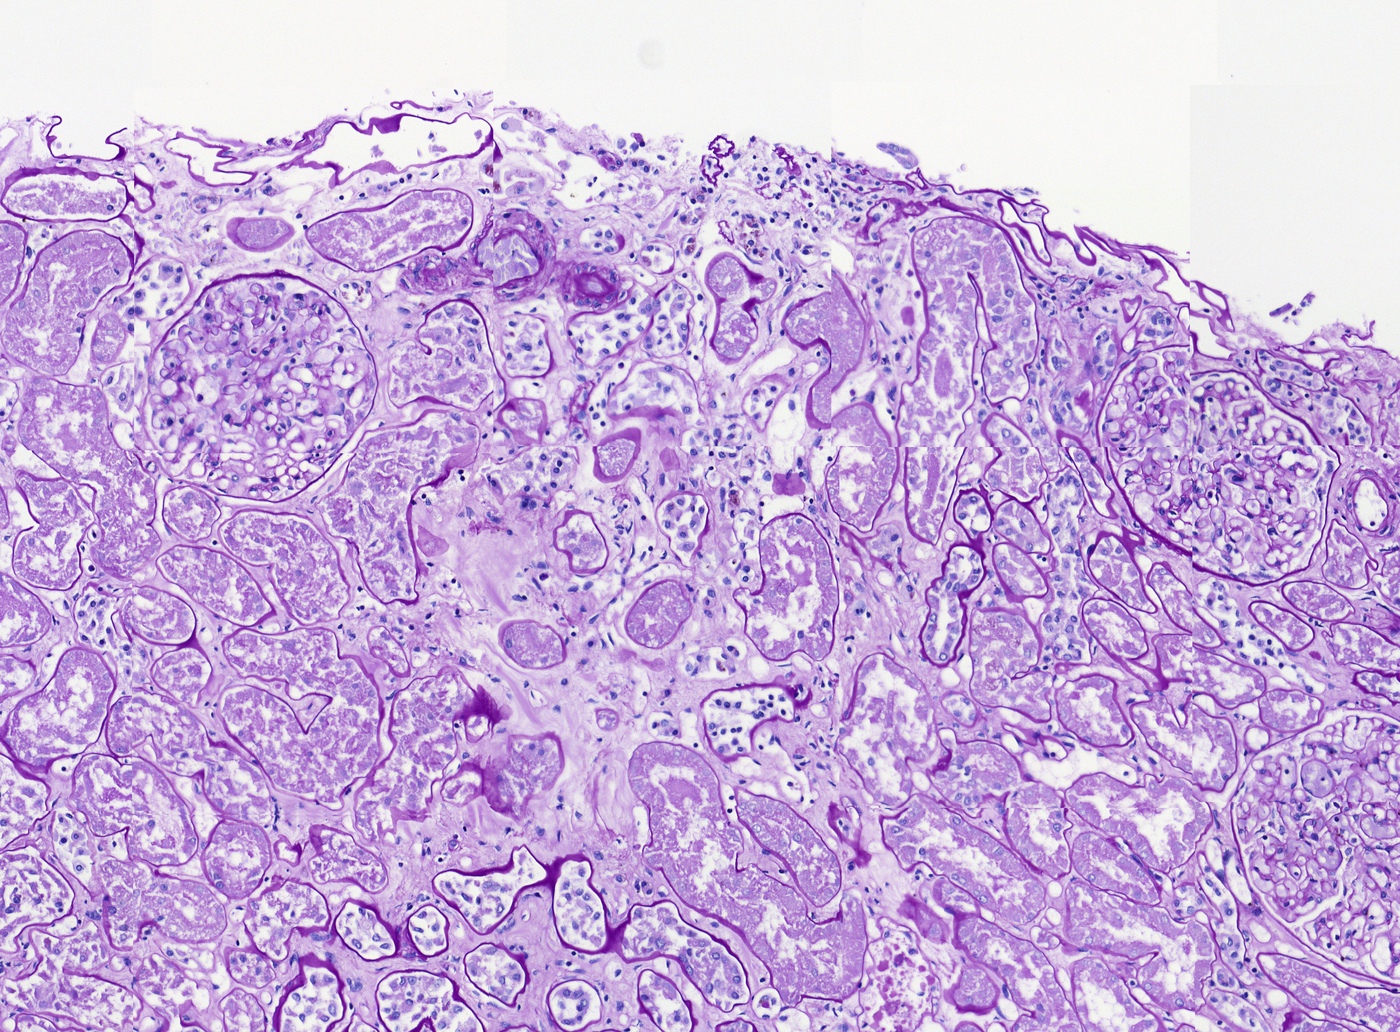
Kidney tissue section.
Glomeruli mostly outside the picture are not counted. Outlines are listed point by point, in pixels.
3 glomeruli, none sclerosed.
Normal:
- 327,280 279,267 229,272 186,293 163,320 141,387 143,429 168,482 212,501 265,501 310,483 348,448 383,358 361,314
- 1119,368 1097,398 1097,441 1123,512 1148,538 1203,567 1252,582 1290,576 1317,549 1332,476 1319,438 1269,389 1191,344
- 1317,715 1228,776 1232,832 1281,932 1318,965 1399,991 1399,714 1370,706 (cut by the edge)